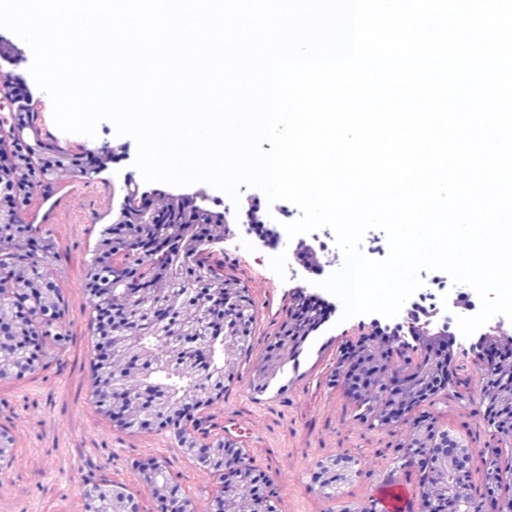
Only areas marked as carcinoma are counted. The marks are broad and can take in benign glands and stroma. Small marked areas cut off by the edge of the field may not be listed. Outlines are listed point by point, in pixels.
Prostate tissue from a needle core, H&E.
Adenocarcinoma of the prostate, Gleason pattern 4 in about 10% of the tissue.
No cribriform glands.
Pattern 4:
0,104 0,392 18,392 42,385 56,375 77,330 77,320 50,275 59,259 56,243 26,225 20,196 27,189 47,182 90,181 106,166 96,158 77,158 60,148 42,129 31,108